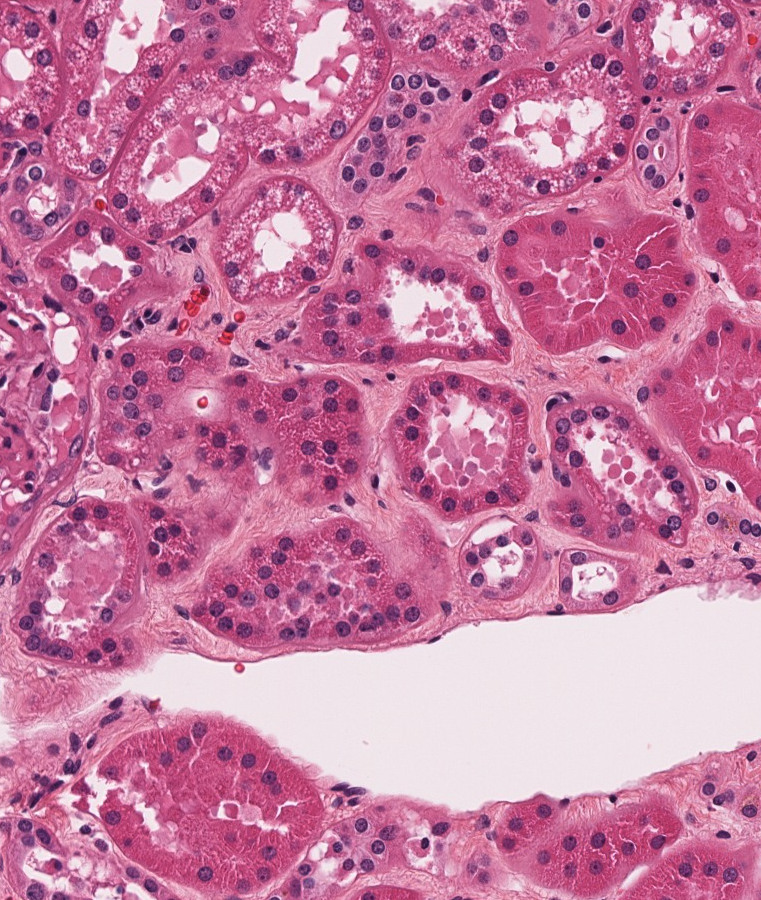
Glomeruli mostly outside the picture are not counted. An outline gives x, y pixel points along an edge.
Section of human kidney.
No whole glomerulus in this field.